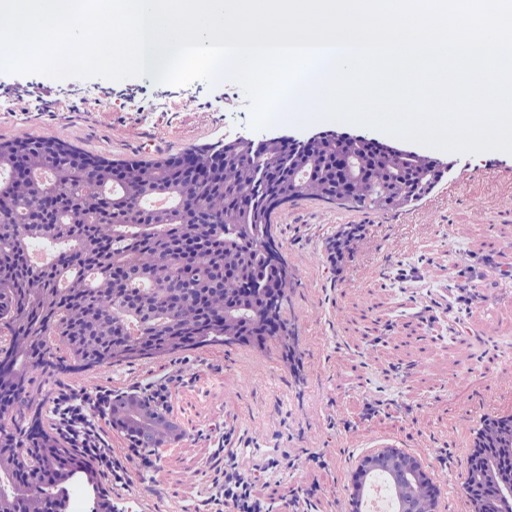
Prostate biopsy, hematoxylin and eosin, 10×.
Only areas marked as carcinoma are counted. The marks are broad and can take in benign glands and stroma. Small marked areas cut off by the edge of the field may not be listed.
Diagnosis: adenocarcinoma
Gleason pattern 4: about 55% of the tissue
Cribriform glands are present.